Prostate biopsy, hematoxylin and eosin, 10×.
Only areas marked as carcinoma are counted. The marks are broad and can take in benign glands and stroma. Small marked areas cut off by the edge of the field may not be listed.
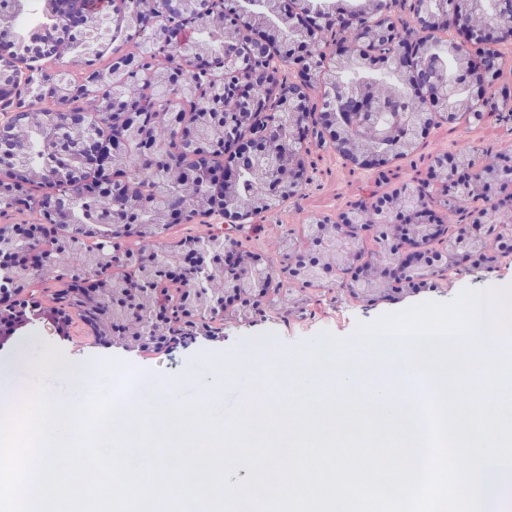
Diagnosis: prostatic adenocarcinoma
Gleason pattern 4: nearly all of the tissue